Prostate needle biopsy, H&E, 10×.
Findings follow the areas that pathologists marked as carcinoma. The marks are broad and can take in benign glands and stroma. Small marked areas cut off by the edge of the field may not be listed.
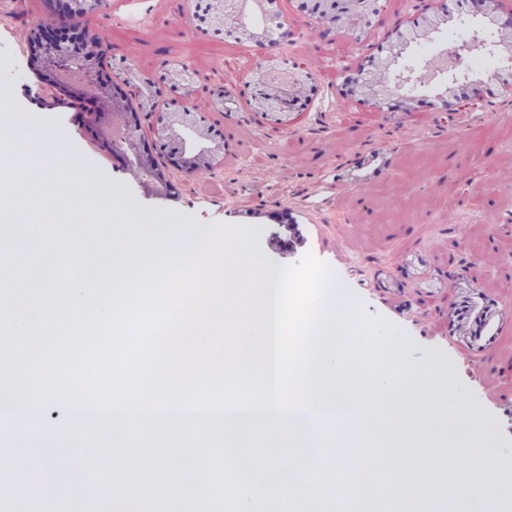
Prostatic adenocarcinoma, Gleason pattern 3 in about 50% of the tissue.